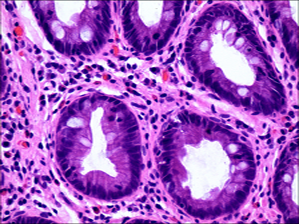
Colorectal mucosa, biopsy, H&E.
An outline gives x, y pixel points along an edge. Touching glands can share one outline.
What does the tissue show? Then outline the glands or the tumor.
Benign colorectal glands without dysplasia.
Crypts:
30,0 45,36 67,56 90,54 109,36 112,21 108,0
91,88 62,109 56,158 76,189 111,201 130,195 139,185 140,135 134,115 123,102
122,0 122,24 128,42 146,55 164,46 179,22 182,0
184,109 160,142 156,162 173,201 195,217 236,215 255,175 251,149 218,119
201,13 188,31 183,53 197,80 253,114 271,114 274,109 284,113 283,86 252,23 228,4 214,4
263,0 266,15 278,31 294,66 298,67 298,0
298,139 281,153 273,182 273,195 285,223 298,223